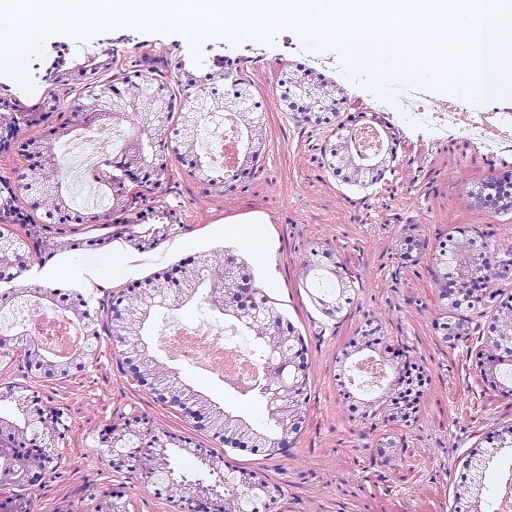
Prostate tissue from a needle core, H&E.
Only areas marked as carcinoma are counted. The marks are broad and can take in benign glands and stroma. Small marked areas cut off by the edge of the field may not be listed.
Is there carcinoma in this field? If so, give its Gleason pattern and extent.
Yes: adenocarcinoma, Gleason pattern 3.
Pattern 3 in under 5% of the tissue.